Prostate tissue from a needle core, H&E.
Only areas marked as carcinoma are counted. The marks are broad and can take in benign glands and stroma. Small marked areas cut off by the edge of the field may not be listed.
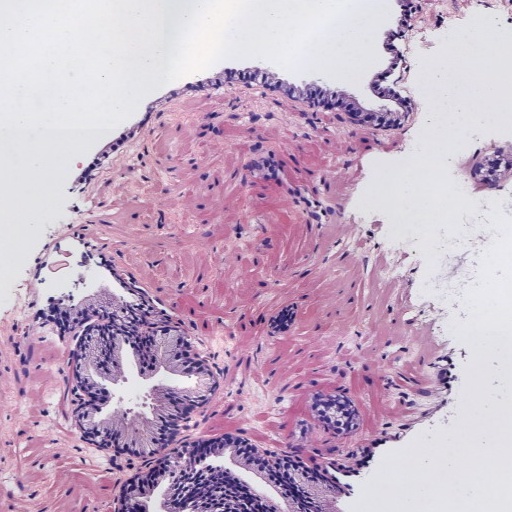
Benign prostatic tissue; no carcinoma.